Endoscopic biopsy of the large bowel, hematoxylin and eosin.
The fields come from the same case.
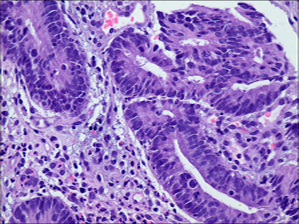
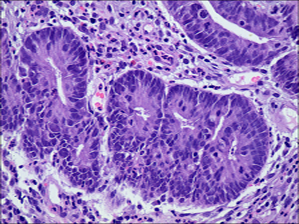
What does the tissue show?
Adenocarcinoma.